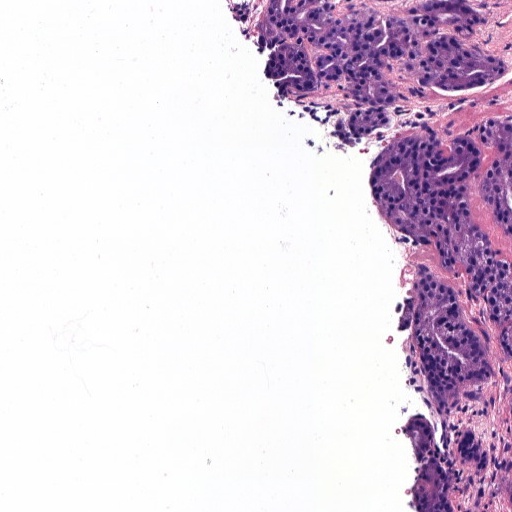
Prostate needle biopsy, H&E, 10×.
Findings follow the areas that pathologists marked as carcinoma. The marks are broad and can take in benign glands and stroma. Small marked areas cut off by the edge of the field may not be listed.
Prostatic adenocarcinoma, Gleason pattern 4 in about 40% of the tissue.
No cribriform glands.